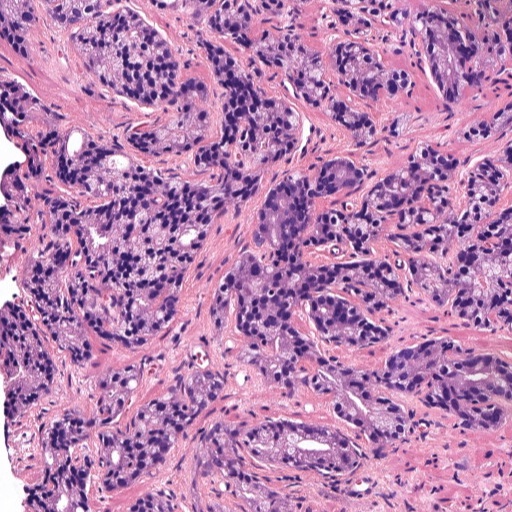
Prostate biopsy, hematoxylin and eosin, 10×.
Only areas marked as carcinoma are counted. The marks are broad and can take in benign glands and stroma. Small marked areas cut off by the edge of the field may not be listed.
Prostatic adenocarcinoma, Gleason pattern 4 in nearly all of the tissue.